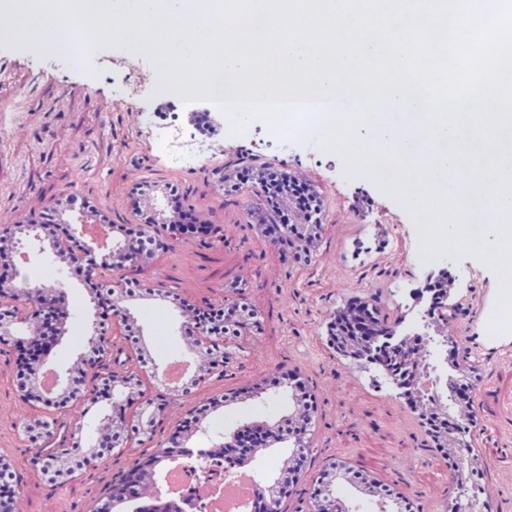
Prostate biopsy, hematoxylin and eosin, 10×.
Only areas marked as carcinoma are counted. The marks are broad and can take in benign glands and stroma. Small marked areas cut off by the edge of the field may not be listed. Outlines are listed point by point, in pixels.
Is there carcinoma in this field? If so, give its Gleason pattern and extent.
Yes: prostatic adenocarcinoma, Gleason pattern 3.
Pattern 3 in about 70% of the tissue.
Pattern 3:
(1, 226) (9, 306) (0, 312) (0, 400) (22, 408) (8, 436) (27, 452) (33, 497) (111, 463) (103, 490) (78, 511) (363, 511) (364, 499) (373, 511) (501, 511) (484, 463) (511, 511) (511, 435) (483, 423) (479, 443) (470, 366) (409, 341) (390, 299) (374, 292) (400, 249) (365, 194) (344, 258) (356, 290) (329, 306) (316, 356) (282, 358) (272, 288) (287, 261) (322, 243) (331, 203) (304, 158) (257, 158) (213, 183) (216, 198) (250, 201) (242, 214) (267, 269) (258, 294) (231, 277) (236, 300) (199, 301) (175, 283) (135, 277) (167, 263) (176, 239) (211, 232) (173, 175) (128, 184) (141, 219) (88, 191)